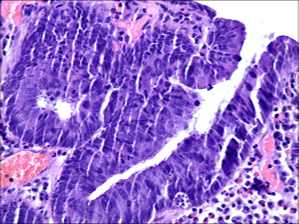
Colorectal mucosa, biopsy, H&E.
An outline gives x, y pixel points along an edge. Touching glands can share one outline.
Glands:
0,204 0,223 44,223 40,213 23,202
6,120 23,143 76,145 51,199 55,223 146,223 153,205 158,212 199,205 233,176 298,65 298,42 270,42 206,134 192,131 160,163 90,200 103,181 153,156 187,125 202,98 183,84 210,89 229,78 244,26 216,18 196,0 163,0 163,18 130,43 109,22 112,0 26,5 27,16 39,17 5,78
Impression: high-grade intraepithelial neoplasia.